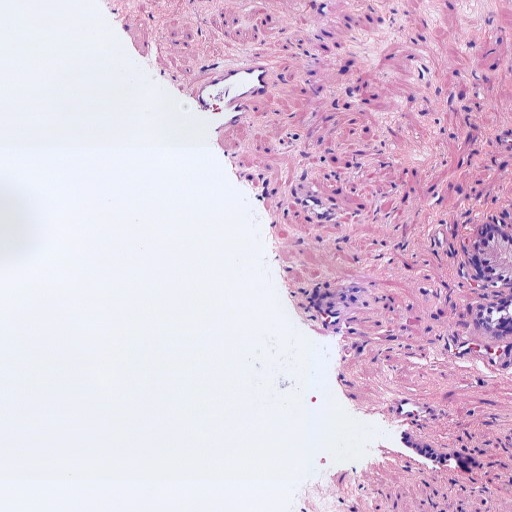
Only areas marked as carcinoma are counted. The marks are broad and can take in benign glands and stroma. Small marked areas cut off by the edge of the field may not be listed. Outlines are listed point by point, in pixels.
Prostate tissue from a needle core, H&E.
No carcinoma. Benign prostate.